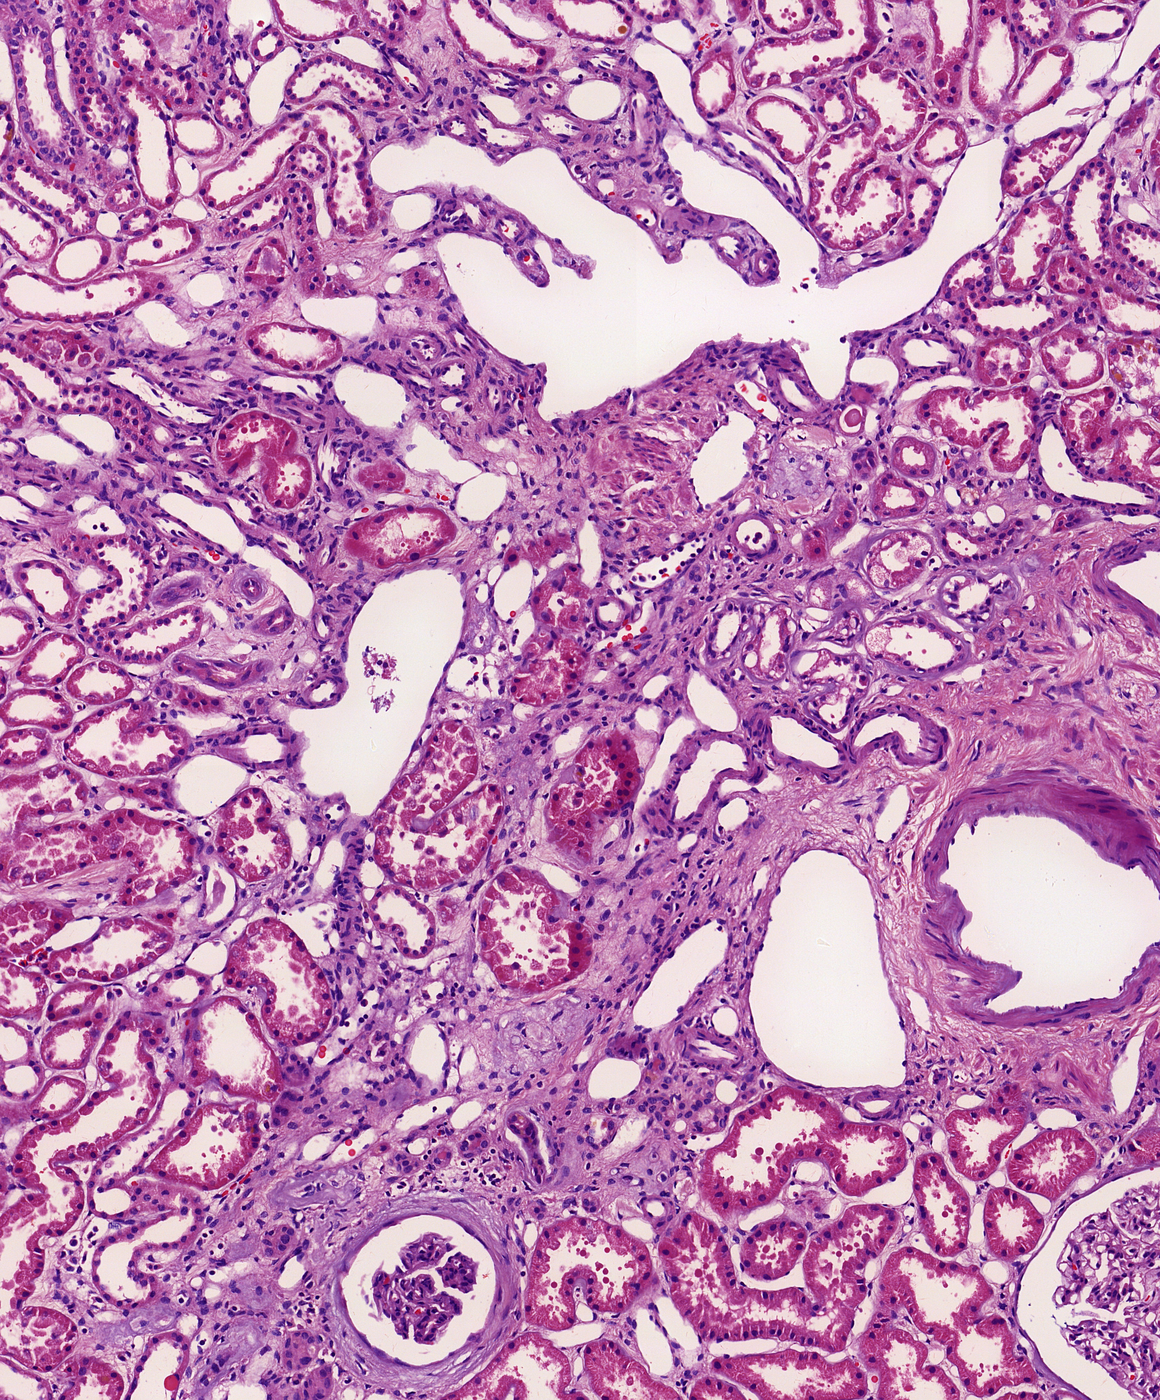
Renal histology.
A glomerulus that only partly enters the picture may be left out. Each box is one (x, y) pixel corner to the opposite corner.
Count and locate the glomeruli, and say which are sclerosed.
2 glomeruli, none sclerotic.
Non-sclerosed:
- (326, 1207) to (511, 1396)
- (1005, 1165) to (1159, 1399) (cut by the edge)